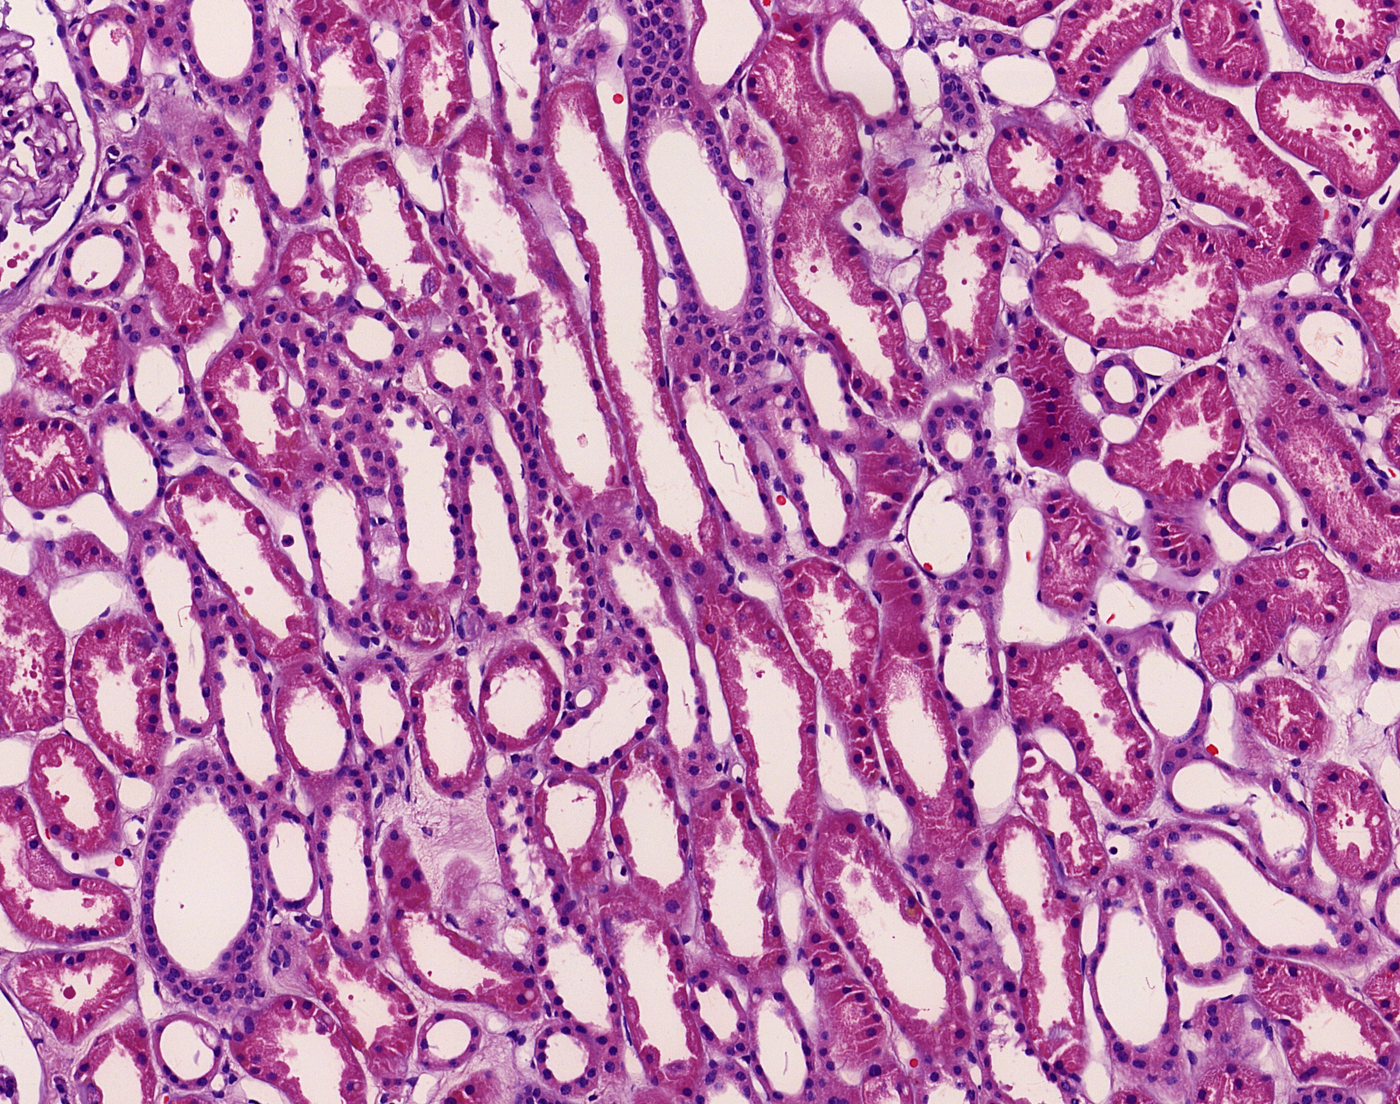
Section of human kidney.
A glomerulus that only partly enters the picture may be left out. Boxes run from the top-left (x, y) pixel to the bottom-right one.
This field holds no glomerulus.